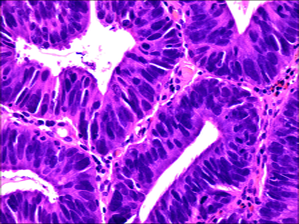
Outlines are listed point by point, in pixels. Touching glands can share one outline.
Endoscopic biopsy of the large bowel, hematoxylin and eosin.
Diagnosis: adenocarcinoma.
Tumor epithelium:
0,0 0,104 78,111 79,136 89,127 101,154 107,141 124,140 132,118 150,108 149,84 183,55 164,0
2,129 0,223 98,223 86,156 76,148 41,142 28,131
256,98 241,87 220,88 216,78 194,84 174,110 159,114 153,146 142,154 130,147 125,165 112,167 107,223 204,223 228,203 227,190 249,171 259,133
182,0 191,5 192,21 184,34 198,45 195,65 216,75 268,82 276,74 277,57 288,55 289,43 298,40 298,0
298,90 289,94 267,148 273,175 265,182 270,197 262,203 258,223 298,223